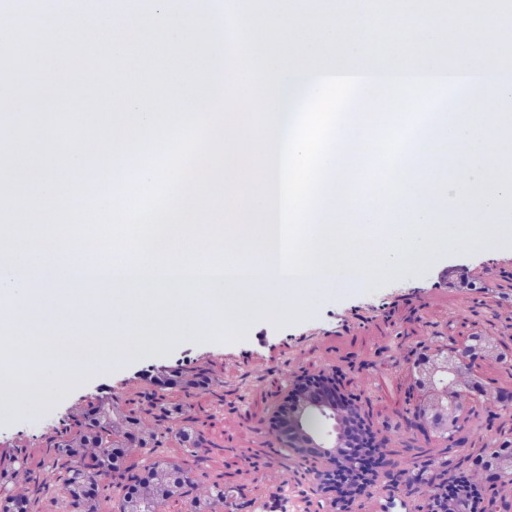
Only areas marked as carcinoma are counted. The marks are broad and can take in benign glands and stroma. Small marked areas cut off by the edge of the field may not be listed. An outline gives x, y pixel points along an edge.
H&E section of a prostate core biopsy.
Diagnosis: prostatic adenocarcinoma
Gleason pattern 5: about 25% of the tissue
Gleason pattern 4: about 10% of the tissue
Pattern 5:
221,370 150,368 132,378 146,397 140,415 167,426 162,433 124,420 104,397 90,397 47,458 2,443 0,511 209,511 220,487 205,490 193,471 213,458 217,437 188,403
Pattern 4:
511,332 491,335 467,331 453,347 430,349 415,363 409,373 410,384 420,400 414,421 428,441 448,441 456,435 464,423 461,400 465,396 495,412 511,412 511,381 473,363 475,358 487,358 495,364 511,362
442,272 442,287 479,301 481,304 501,306 511,310 511,289 497,289 480,283 473,278 467,268 454,266
511,449 501,447 488,449 472,463 472,478 482,491 511,489